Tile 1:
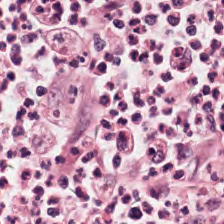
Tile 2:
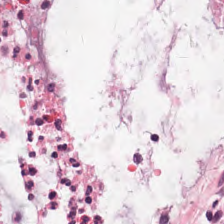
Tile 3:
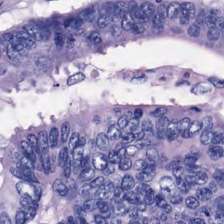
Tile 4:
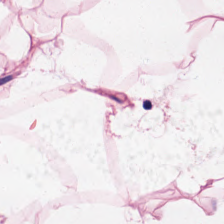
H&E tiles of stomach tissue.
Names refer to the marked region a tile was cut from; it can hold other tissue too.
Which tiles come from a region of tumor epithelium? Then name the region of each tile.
Tile 3.
Tile 1: lymphocyte aggregate.
Tile 2: mucin.
Tile 3: tumor epithelium.
Tile 4: adipose tissue.